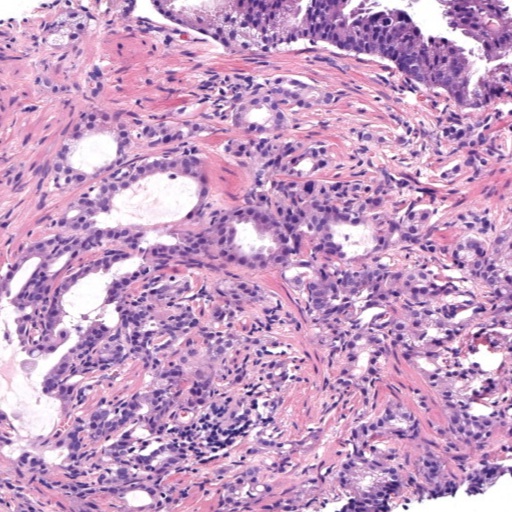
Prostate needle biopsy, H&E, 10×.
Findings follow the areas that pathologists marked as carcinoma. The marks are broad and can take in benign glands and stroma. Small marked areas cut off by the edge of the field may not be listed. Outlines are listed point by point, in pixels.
Adenocarcinoma, Gleason pattern 4 in about 20% of the tissue.
Cribriform pattern: absent.
Pattern 4:
(275, 75) (262, 93) (233, 109) (234, 133) (221, 144) (219, 161) (249, 176) (245, 205) (270, 211) (297, 250) (287, 289) (332, 352) (332, 383) (357, 412) (359, 444) (342, 468) (338, 495) (347, 507) (373, 510) (396, 501) (407, 480) (436, 485) (444, 465) (467, 464) (494, 448) (499, 430) (459, 403) (442, 360) (480, 311) (468, 290) (435, 286) (430, 274) (414, 269) (434, 220) (431, 209) (387, 218) (388, 186) (324, 183) (318, 171) (327, 165) (326, 150) (290, 138) (290, 115) (335, 106) (337, 93)